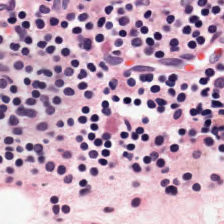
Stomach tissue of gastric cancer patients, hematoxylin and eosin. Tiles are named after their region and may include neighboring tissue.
Lymphocyte aggregate.
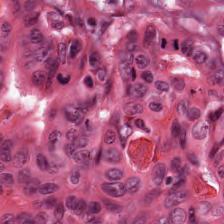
Tumor epithelium.